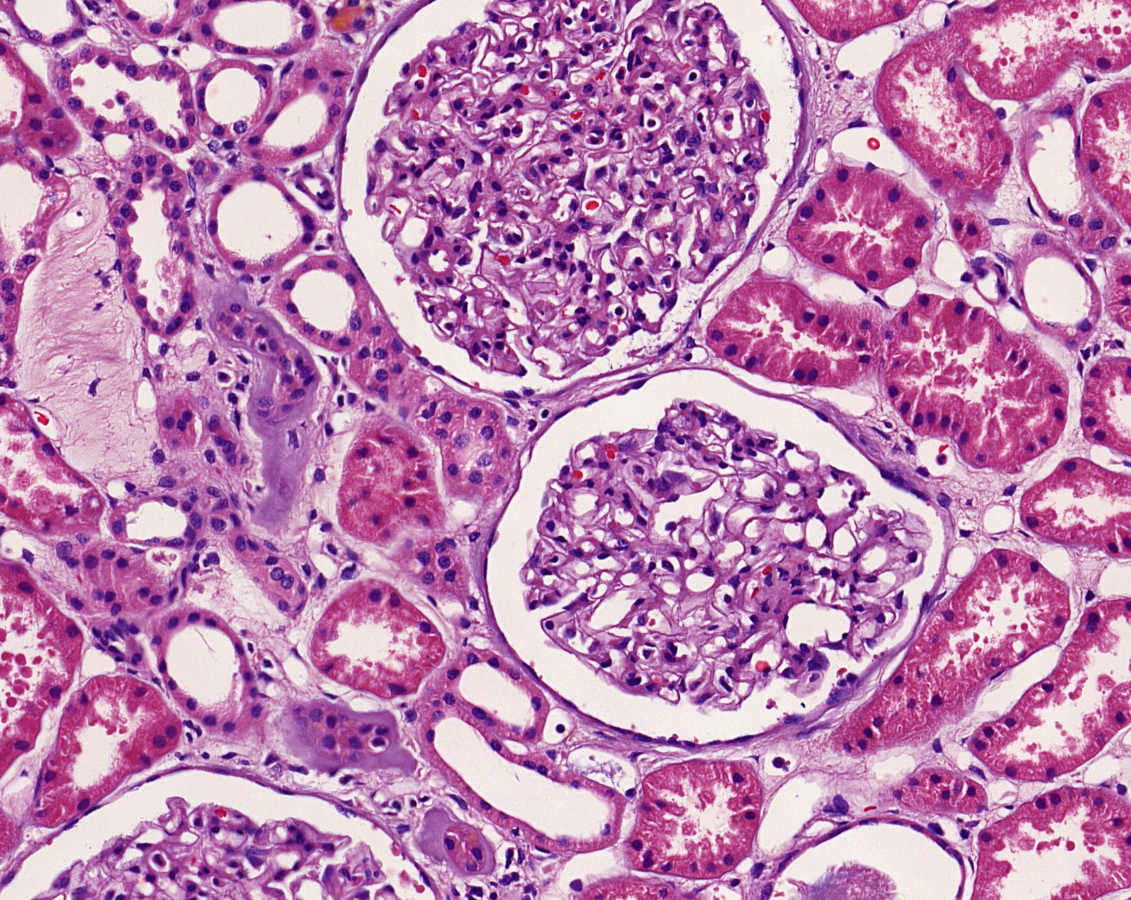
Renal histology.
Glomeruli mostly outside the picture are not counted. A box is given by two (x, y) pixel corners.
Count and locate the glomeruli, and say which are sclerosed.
3 glomeruli, none sclerotic.
Non-sclerosed:
- (0, 745)-(434, 899) (cut by the edge)
- (327, 0)-(831, 392) (cut by the edge)
- (475, 379)-(964, 750)